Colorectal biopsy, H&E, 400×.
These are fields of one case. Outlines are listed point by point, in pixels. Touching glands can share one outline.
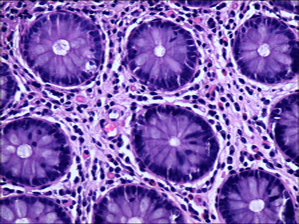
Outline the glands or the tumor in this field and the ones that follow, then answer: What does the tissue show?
Glands in the picture above:
0,131 1,179 41,189 69,176 74,152 57,123 18,118
0,198 0,223 71,223 64,209 51,198 23,194
28,24 19,39 21,55 43,81 70,86 95,78 101,64 102,40 91,20 74,11 57,10 40,14
92,223 184,223 179,209 164,193 139,186 112,188 100,196
142,23 132,30 127,42 127,59 134,76 151,90 174,90 179,84 192,81 199,73 200,61 190,33 162,19
131,129 133,152 155,177 185,183 215,169 216,135 189,107 151,104
222,187 219,210 226,223 298,223 293,200 271,172 246,168 229,177
238,28 231,48 241,73 256,81 273,83 298,74 298,30 275,18 256,14
294,93 275,106 269,121 278,145 298,165 298,93
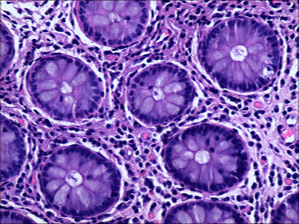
Glands in the picture above:
0,113 0,181 19,172 26,153 20,125
42,52 31,64 26,76 27,90 35,106 56,119 80,122 92,117 103,95 100,78 75,57
64,146 48,156 38,175 46,207 75,220 111,209 120,184 115,164 82,144
74,0 81,30 102,45 130,44 141,37 149,24 148,0
172,63 148,66 132,77 127,88 128,108 148,125 170,123 185,108 194,90 189,75
175,133 163,147 162,158 168,173 184,188 225,188 248,170 250,156 235,129 203,123
162,218 162,223 246,223 239,210 220,200 177,204
203,37 198,46 199,62 221,87 252,91 273,83 280,69 281,48 272,32 252,17 224,19
298,193 290,194 274,206 271,211 270,223 298,223
Bland colorectal crypts without dysplasia.